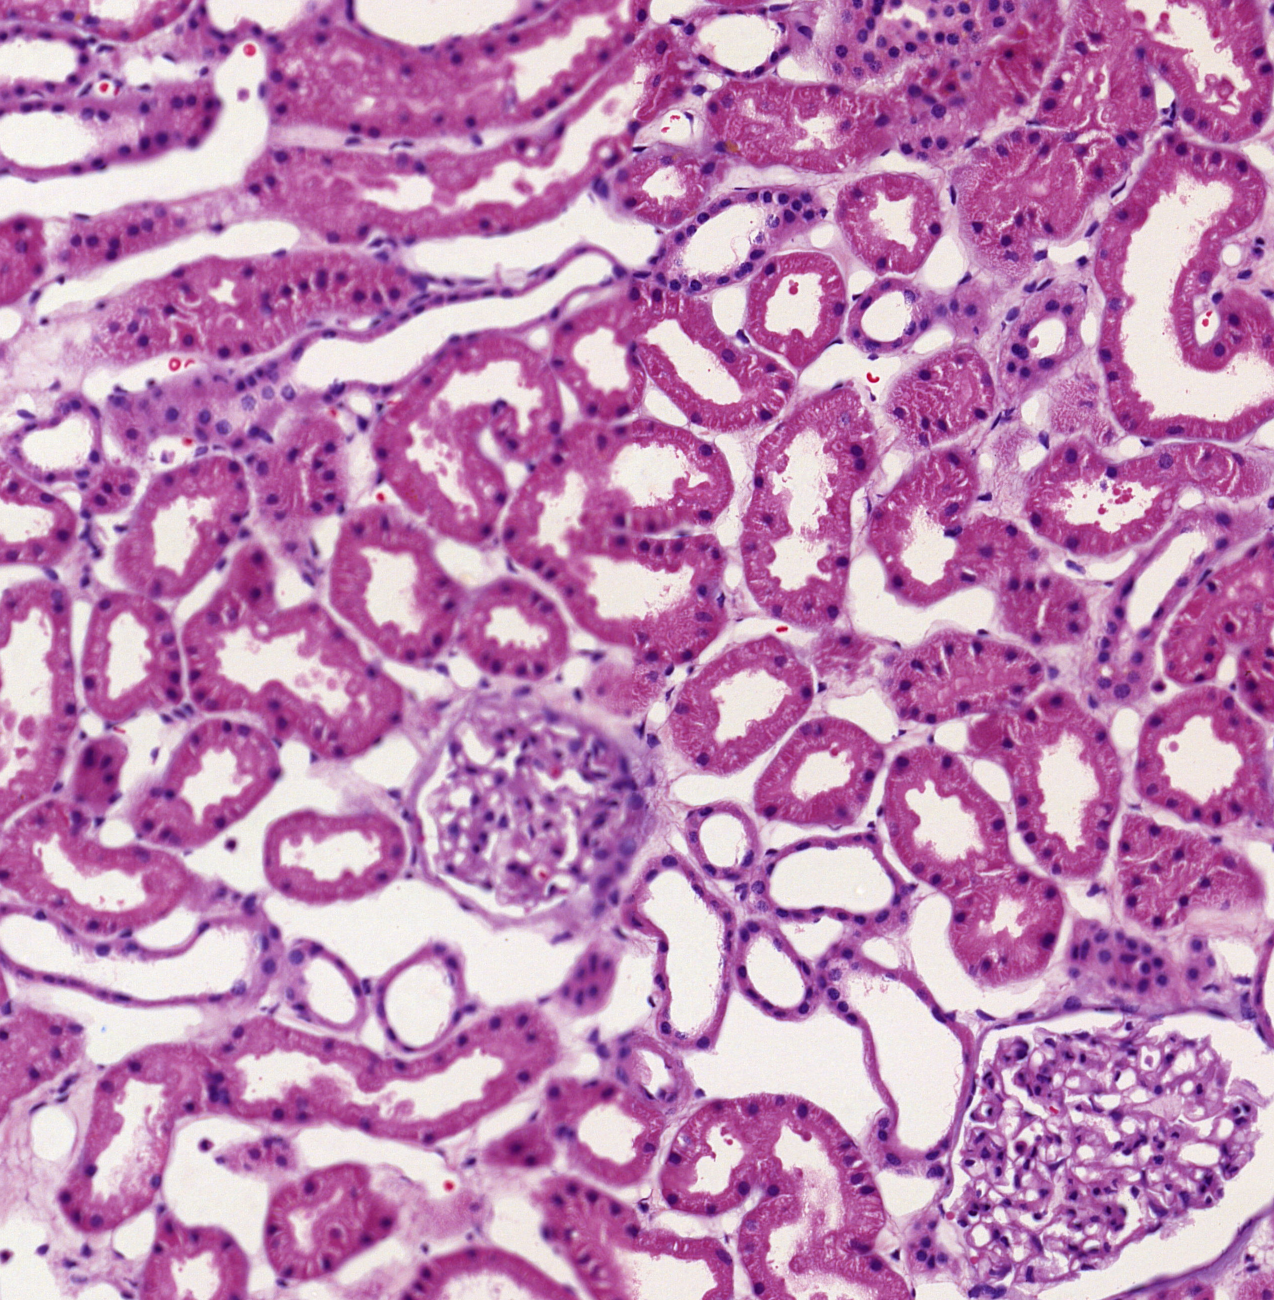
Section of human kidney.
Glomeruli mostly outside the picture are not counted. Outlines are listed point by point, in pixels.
2 glomeruli, none sclerosed.
Normal:
- (609, 705) (550, 684) (457, 714) (429, 766) (421, 824) (437, 880) (481, 918) (542, 924) (642, 864) (664, 806) (647, 749)
- (1273, 1029) (1201, 1007) (998, 1023) (914, 1172) (930, 1257) (987, 1299) (1158, 1299) (1273, 1220) (cut by the edge)